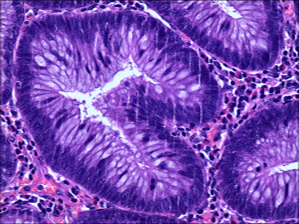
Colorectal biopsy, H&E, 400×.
Impression: low-grade intraepithelial neoplasia.